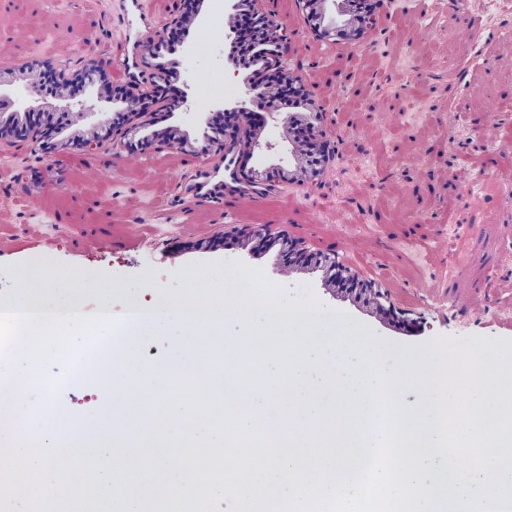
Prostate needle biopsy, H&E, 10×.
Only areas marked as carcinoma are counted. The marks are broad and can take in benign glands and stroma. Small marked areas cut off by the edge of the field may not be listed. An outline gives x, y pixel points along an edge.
No carcinoma. Benign prostate.